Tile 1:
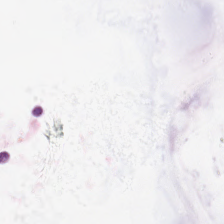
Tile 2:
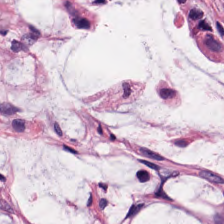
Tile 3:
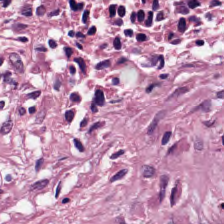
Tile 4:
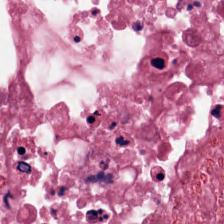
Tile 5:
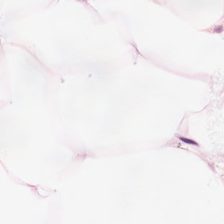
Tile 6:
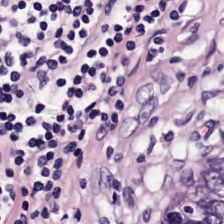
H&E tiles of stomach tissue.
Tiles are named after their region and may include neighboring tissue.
Tile 1: mucin.
Tile 2: mucin.
Tile 3: stroma.
Tile 4: debris.
Tile 5: adipose tissue.
Tile 6: lymphocyte aggregate.